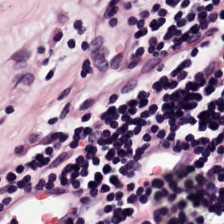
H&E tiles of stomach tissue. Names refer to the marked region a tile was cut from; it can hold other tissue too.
Tissue class: lymphocyte aggregate.
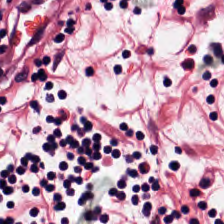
Tissue class: lymphocyte aggregate.